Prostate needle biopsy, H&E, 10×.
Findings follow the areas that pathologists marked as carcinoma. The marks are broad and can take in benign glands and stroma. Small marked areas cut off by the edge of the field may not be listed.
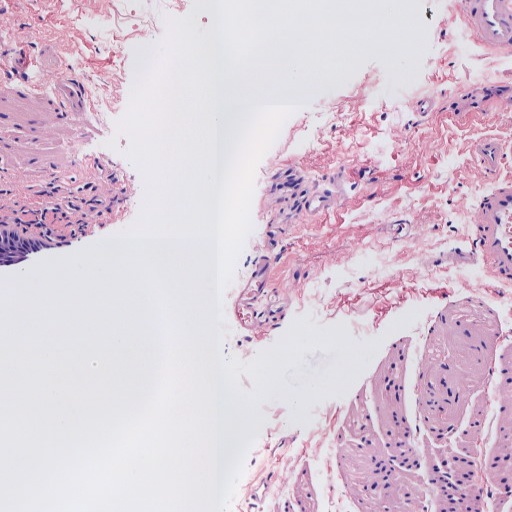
No carcinoma. Benign prostate.